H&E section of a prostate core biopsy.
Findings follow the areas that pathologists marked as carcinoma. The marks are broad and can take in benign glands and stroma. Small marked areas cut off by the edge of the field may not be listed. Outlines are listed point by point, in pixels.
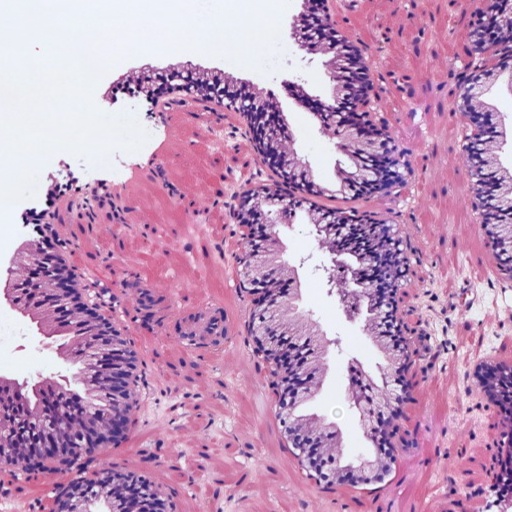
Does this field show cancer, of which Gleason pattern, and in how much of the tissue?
Benign prostatic tissue; no carcinoma.